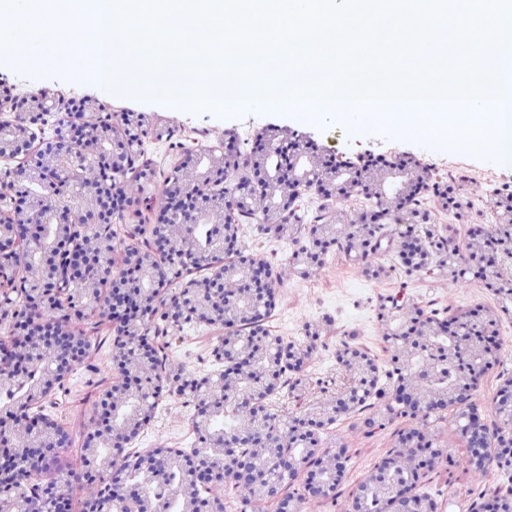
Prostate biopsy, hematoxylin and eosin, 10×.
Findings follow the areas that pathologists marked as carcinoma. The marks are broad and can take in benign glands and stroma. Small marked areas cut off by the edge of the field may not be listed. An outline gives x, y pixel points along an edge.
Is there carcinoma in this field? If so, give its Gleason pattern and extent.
Yes: prostatic adenocarcinoma, Gleason pattern 4.
Pattern 4 in nearly all of the tissue.
No cribriform glands.
Pattern 4:
(0, 80) (0, 511) (511, 511) (511, 171)